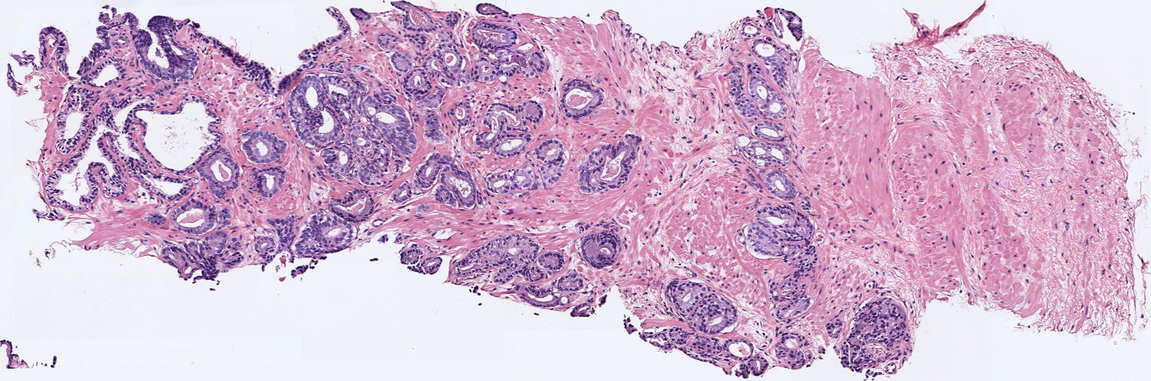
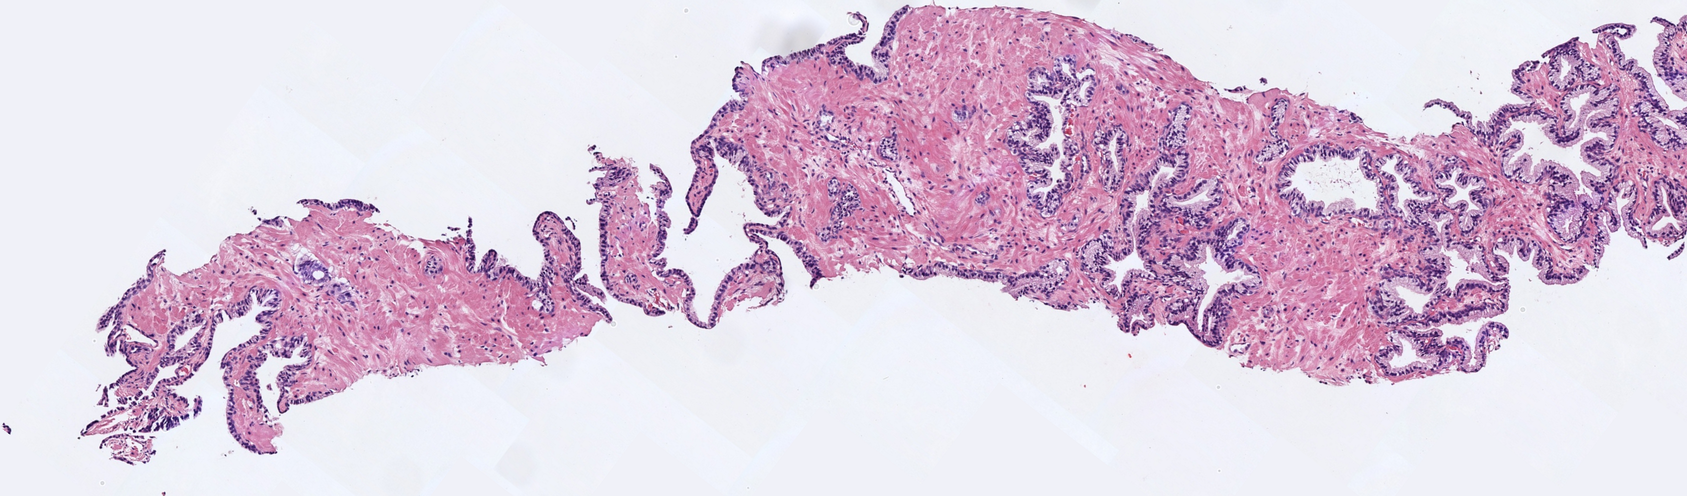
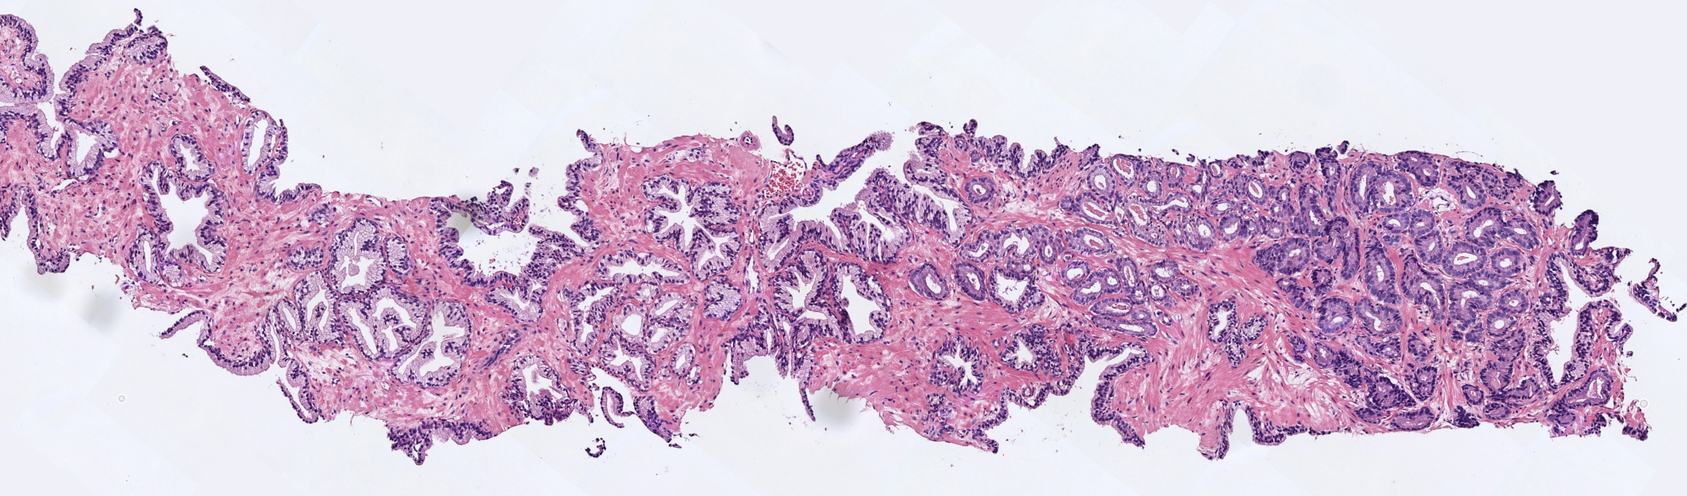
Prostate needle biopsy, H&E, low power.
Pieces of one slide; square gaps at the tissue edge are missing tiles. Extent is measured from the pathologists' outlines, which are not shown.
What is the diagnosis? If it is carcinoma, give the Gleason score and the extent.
Prostatic adenocarcinoma. The tumor in these pieces is Gleason pattern 3 and involves about 25% of the tissue.
The biopsy was reported as Gleason score 3+4=7, grade group 2.